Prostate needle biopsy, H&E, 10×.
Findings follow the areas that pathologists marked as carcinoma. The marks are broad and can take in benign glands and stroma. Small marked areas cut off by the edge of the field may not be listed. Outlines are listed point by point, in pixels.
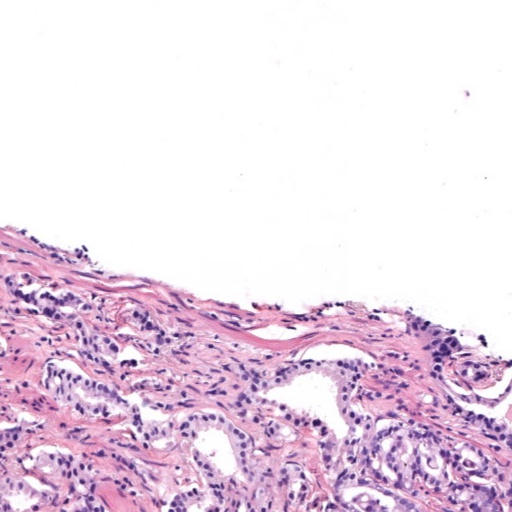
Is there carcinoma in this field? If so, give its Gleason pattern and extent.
Yes: adenocarcinoma of the prostate, Gleason pattern 4.
Pattern 4 in about 15% of the tissue.
No cribriform glands.
Pattern 4:
511,449 436,427 419,408 391,409 363,429 344,480 305,511 511,511